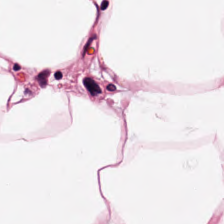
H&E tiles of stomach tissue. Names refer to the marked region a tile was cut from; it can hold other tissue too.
Tissue type: adipose tissue.
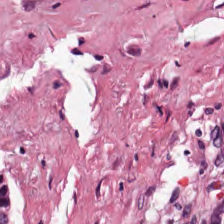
Tissue type: stroma.